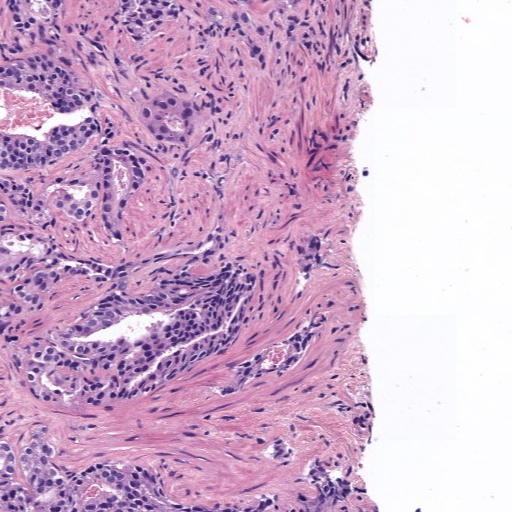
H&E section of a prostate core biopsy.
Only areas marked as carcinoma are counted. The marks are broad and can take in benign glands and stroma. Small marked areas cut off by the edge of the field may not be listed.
Prostatic adenocarcinoma, Gleason pattern 4 in about 10% of the tissue.
No cribriform glands.